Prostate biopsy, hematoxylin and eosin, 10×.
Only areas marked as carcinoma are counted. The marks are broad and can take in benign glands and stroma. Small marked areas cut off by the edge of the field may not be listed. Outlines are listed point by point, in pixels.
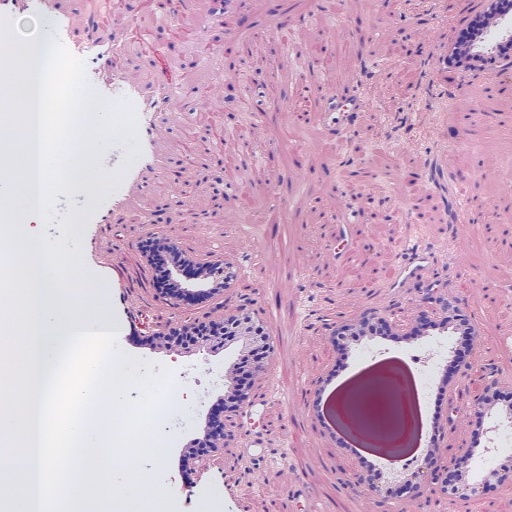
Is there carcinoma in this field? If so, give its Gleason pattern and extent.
Benign prostatic tissue; no carcinoma.